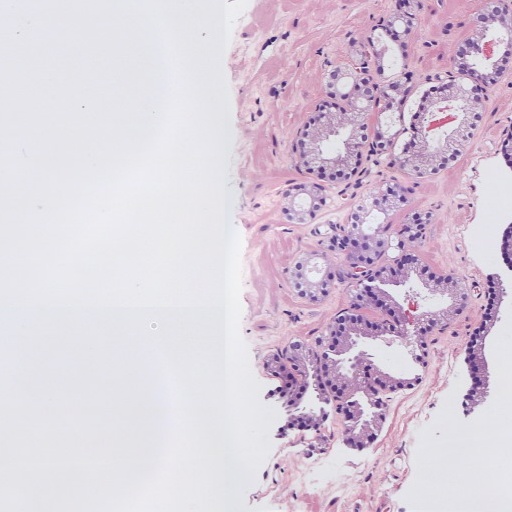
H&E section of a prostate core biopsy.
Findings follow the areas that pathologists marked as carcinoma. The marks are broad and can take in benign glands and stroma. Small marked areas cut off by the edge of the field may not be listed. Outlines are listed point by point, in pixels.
Adenocarcinoma, Gleason pattern 3 in about 55% of the tissue.
Pattern 3:
511,0 476,4 432,70 416,65 421,22 408,4 362,34 348,34 344,58 330,61 315,109 293,129 290,150 302,178 286,184 278,211 284,223 309,233 287,264 284,288 294,303 312,309 337,287 347,294 317,326 263,343 259,368 273,382 264,397 279,401 283,412 276,435 319,430 335,411 340,451 359,457 374,450 388,427 390,398 430,376 430,335 462,320 468,289 428,263 435,213 421,208 419,187 456,163 484,120 489,92 509,61